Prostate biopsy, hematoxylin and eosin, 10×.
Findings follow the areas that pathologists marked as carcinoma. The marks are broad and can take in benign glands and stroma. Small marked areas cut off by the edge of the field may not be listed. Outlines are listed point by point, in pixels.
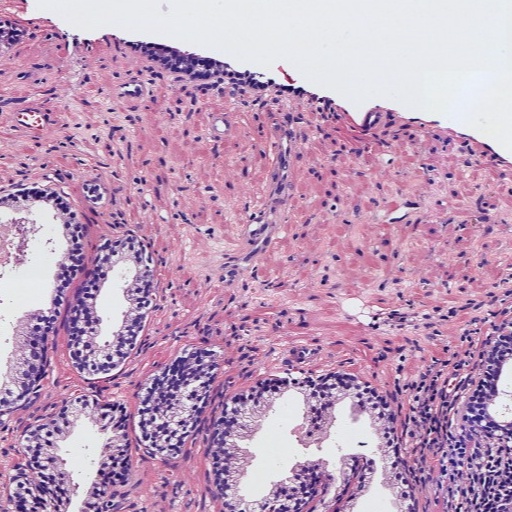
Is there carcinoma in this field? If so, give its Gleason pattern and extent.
Benign prostatic tissue; no carcinoma.